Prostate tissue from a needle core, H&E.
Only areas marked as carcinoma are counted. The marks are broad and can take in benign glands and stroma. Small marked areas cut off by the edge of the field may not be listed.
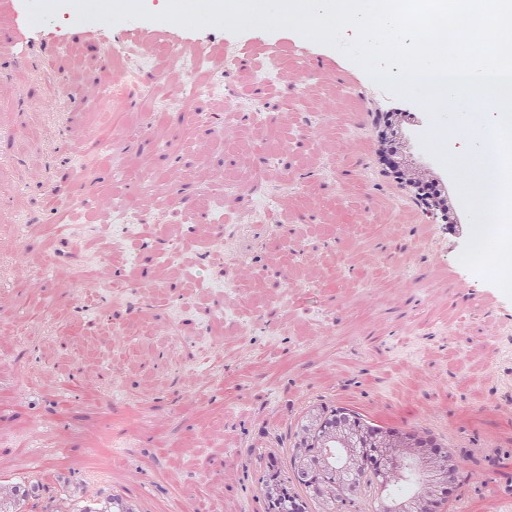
Diagnosis: prostatic adenocarcinoma
Gleason pattern 4: about 10% of the tissue
Cribriform pattern: absent.